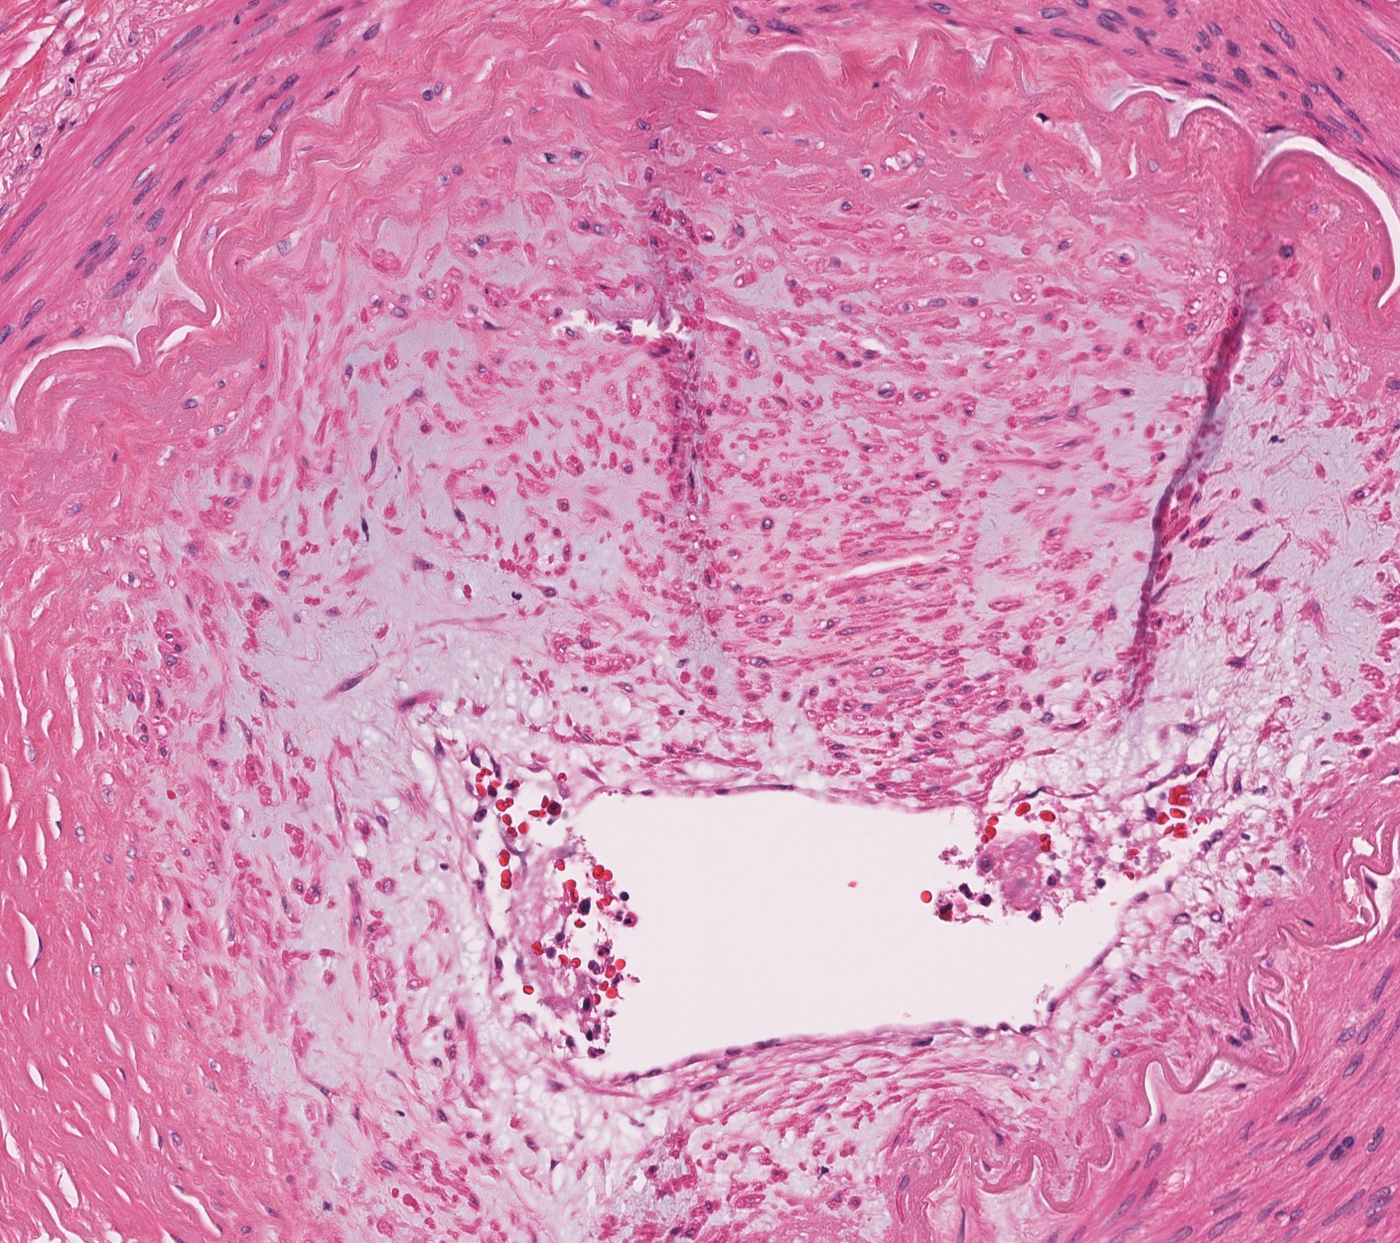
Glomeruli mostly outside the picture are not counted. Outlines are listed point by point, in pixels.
Renal histology, hematoxylin and eosin.
No glomeruli in this field.